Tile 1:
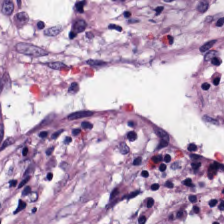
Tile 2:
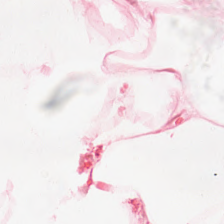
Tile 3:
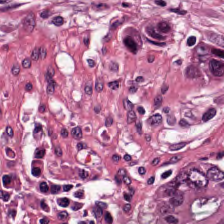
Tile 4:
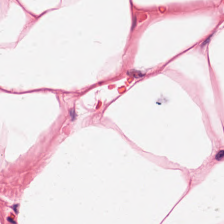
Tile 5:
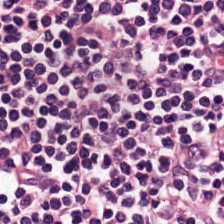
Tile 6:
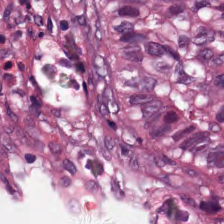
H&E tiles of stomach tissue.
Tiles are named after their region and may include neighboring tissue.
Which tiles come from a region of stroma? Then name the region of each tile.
Tile 1.
Tile 1: stroma.
Tile 2: adipose tissue.
Tile 3: tumor epithelium.
Tile 4: adipose tissue.
Tile 5: lymphocyte aggregate.
Tile 6: tumor epithelium.